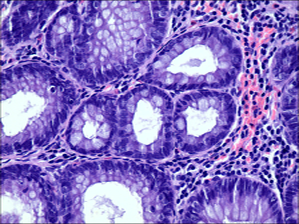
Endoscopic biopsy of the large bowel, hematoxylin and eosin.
This is low-grade dysplasia (intraepithelial neoplasia).